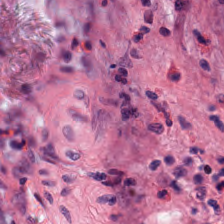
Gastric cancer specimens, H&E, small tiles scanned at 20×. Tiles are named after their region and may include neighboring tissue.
Stroma.
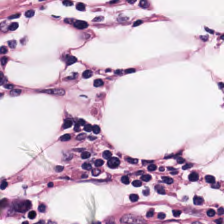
Adipose tissue.